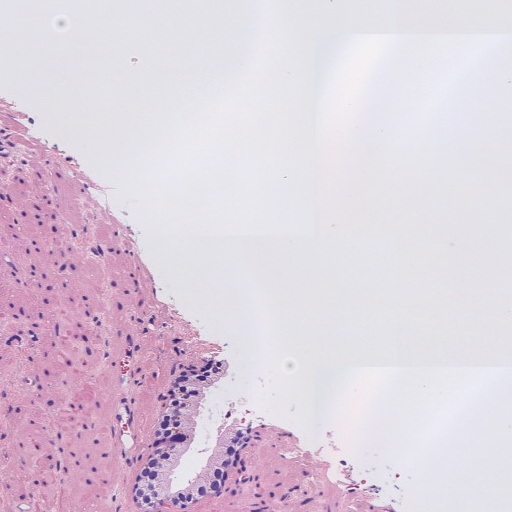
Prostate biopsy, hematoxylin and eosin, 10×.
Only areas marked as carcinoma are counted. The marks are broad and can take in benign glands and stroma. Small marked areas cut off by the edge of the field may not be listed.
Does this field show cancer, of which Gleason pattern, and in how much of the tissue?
Benign prostatic tissue; no carcinoma.